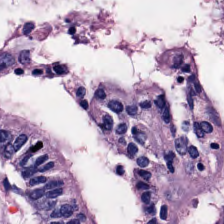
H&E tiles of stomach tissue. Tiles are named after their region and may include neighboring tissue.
Tissue type: tumor epithelium.
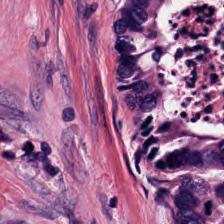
Tissue type: tumor epithelium.
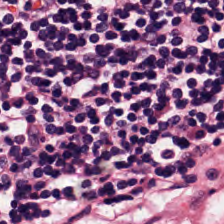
Tissue type: lymphocyte aggregate.
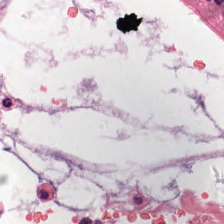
Tissue type: mucus.